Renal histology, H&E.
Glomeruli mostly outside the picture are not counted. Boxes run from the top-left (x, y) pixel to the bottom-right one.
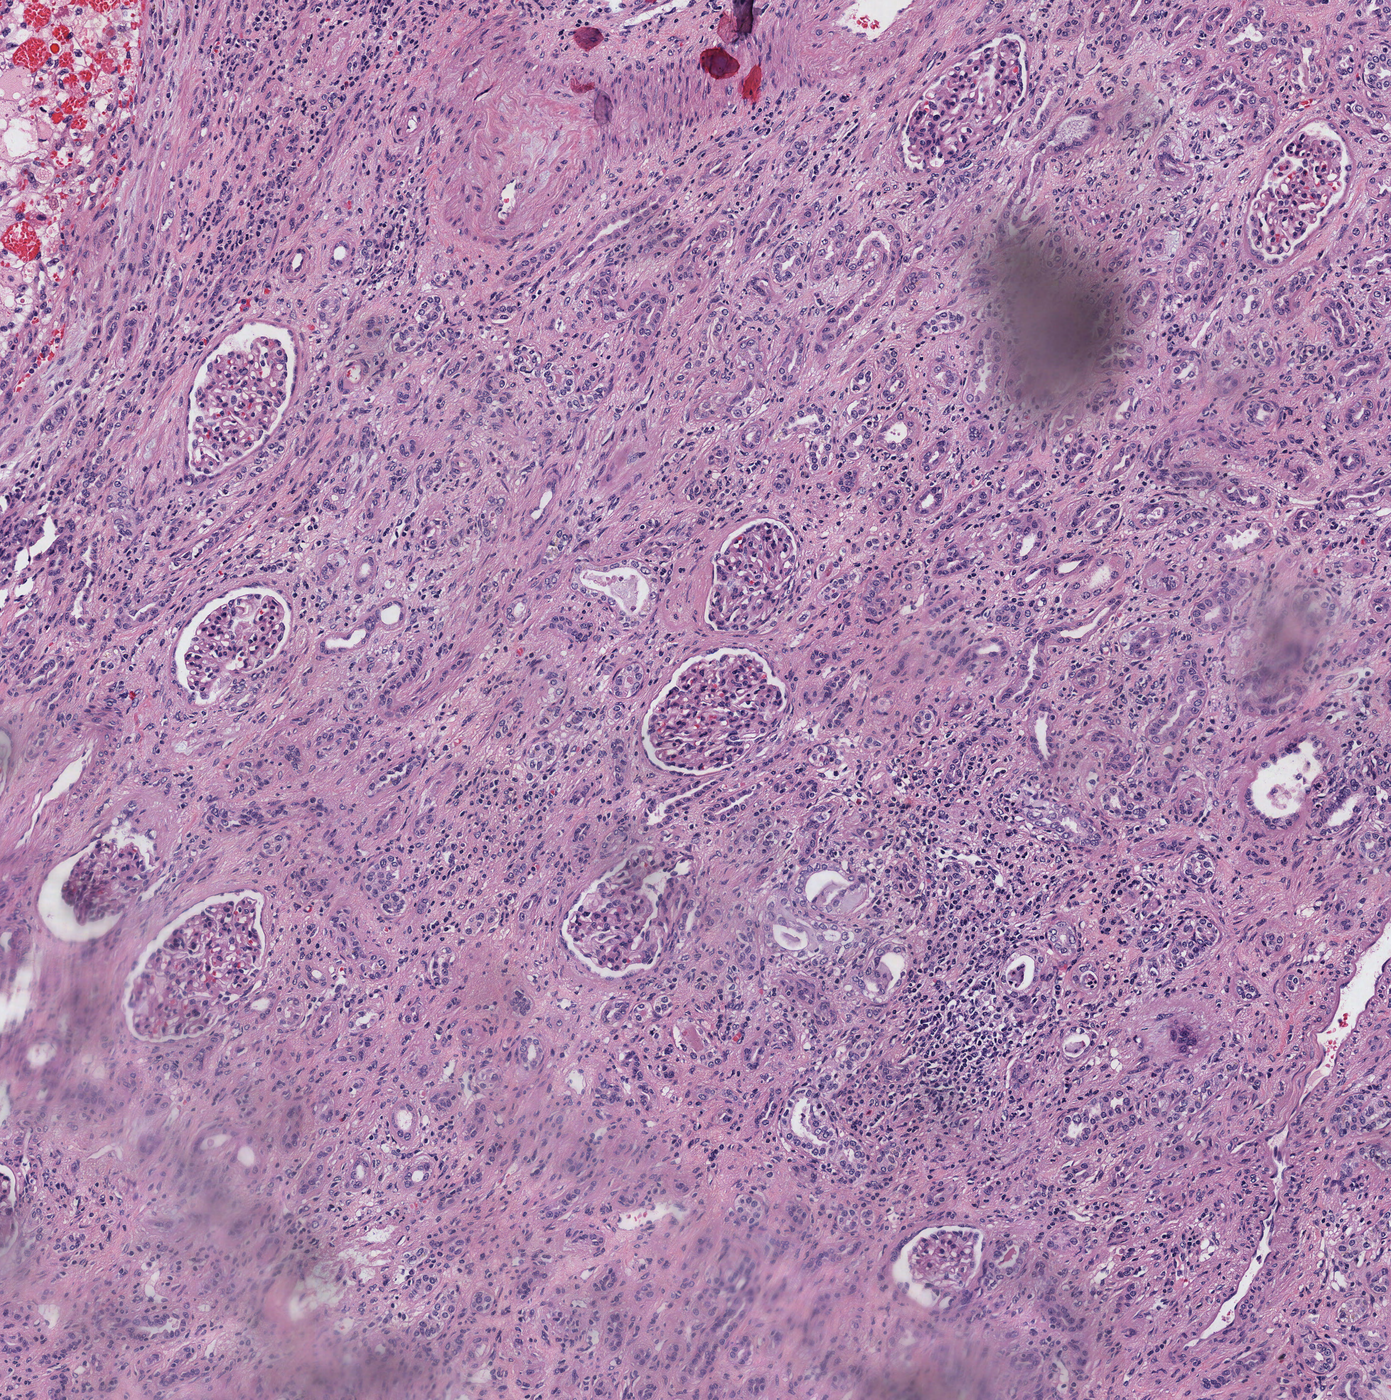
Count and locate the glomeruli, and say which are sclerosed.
10 glomeruli, none sclerosed.
Normal:
- (35, 796) to (182, 945)
- (122, 887) to (268, 1047)
- (169, 583) to (294, 710)
- (183, 318) to (302, 481)
- (557, 843) to (698, 981)
- (639, 645) to (795, 778)
- (704, 511) to (800, 634)
- (889, 1225) to (986, 1316)
- (895, 27) to (1031, 174)
- (1244, 118) to (1356, 267)